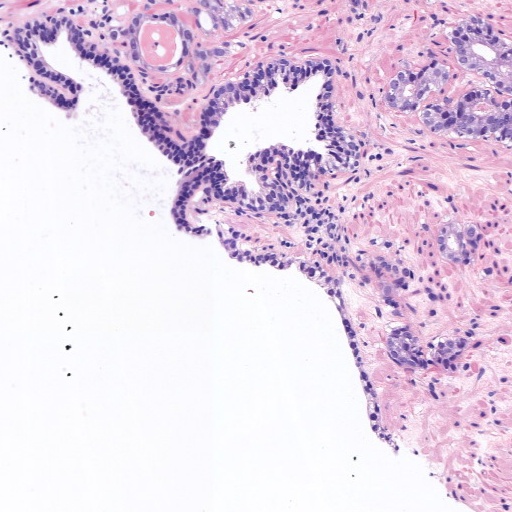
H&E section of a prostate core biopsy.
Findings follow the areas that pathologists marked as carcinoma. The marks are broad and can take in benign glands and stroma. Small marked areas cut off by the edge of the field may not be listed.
Adenocarcinoma, Gleason pattern 3 in about 10% of the tissue.